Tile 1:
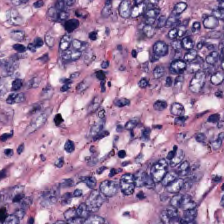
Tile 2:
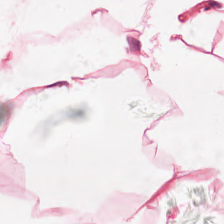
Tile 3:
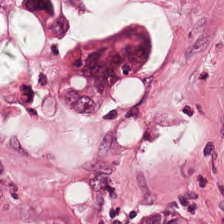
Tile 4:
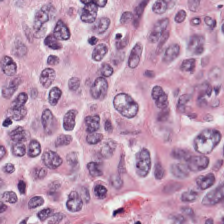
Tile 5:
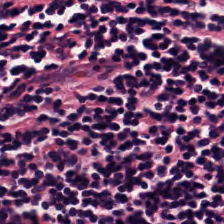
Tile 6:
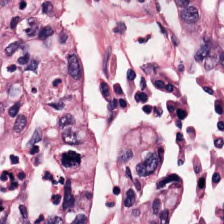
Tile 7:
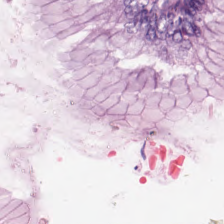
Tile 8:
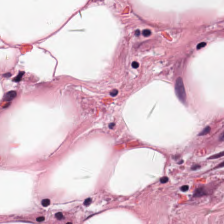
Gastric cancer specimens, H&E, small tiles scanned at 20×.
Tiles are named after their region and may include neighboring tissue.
Tile 1: tumor epithelium.
Tile 2: adipose tissue.
Tile 3: tumor epithelium.
Tile 4: tumor epithelium.
Tile 5: lymphocyte aggregate.
Tile 6: tumor epithelium.
Tile 7: mucin.
Tile 8: adipose tissue.